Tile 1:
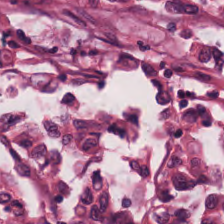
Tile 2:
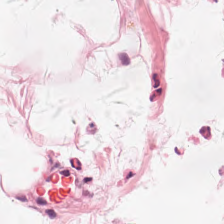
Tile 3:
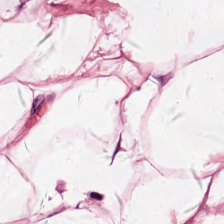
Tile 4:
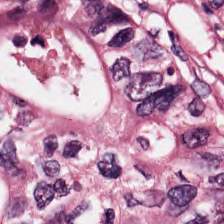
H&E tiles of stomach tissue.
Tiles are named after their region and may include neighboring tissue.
Tile 1: tumor epithelium.
Tile 2: adipose tissue.
Tile 3: adipose tissue.
Tile 4: tumor epithelium.